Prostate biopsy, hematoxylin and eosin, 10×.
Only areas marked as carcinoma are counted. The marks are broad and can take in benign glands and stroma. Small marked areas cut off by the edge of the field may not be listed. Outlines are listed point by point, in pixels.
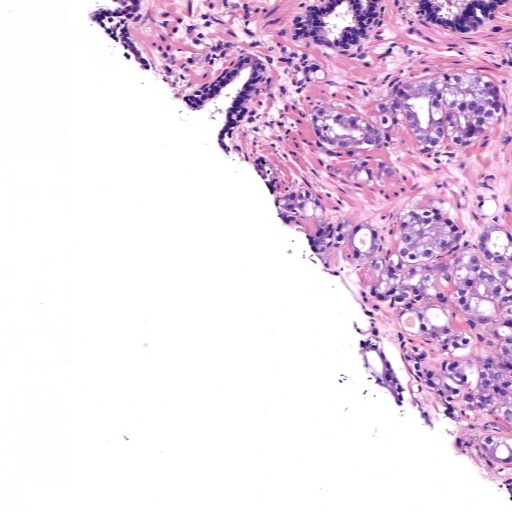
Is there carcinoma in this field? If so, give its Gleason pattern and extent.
Yes: adenocarcinoma of the prostate, Gleason pattern 4.
Pattern 4 in about 35% of the tissue.
Pattern 4:
420,70 387,95 422,185 365,279 373,296 390,301 390,320 411,333 409,360 427,394 450,404 476,399 483,415 511,419 511,70